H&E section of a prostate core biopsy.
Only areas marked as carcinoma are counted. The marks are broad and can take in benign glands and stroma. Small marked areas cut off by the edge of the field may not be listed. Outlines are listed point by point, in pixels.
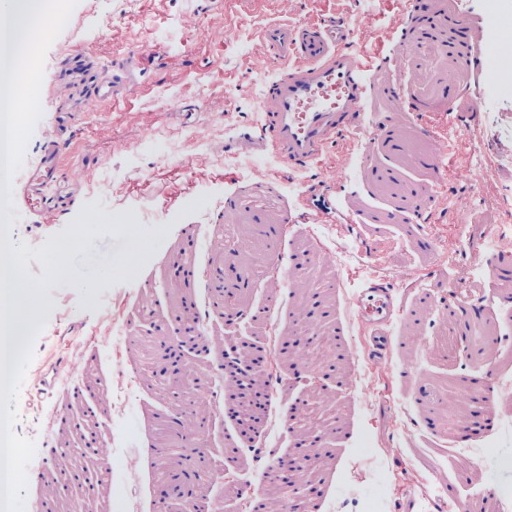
No carcinoma. Benign prostate.